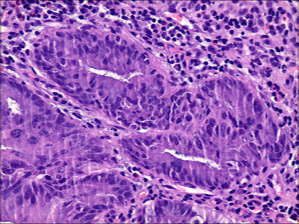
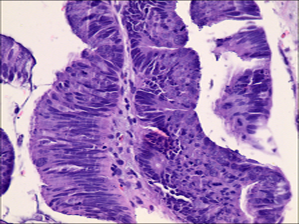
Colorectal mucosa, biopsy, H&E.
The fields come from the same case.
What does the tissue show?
High-grade intraepithelial neoplasia.